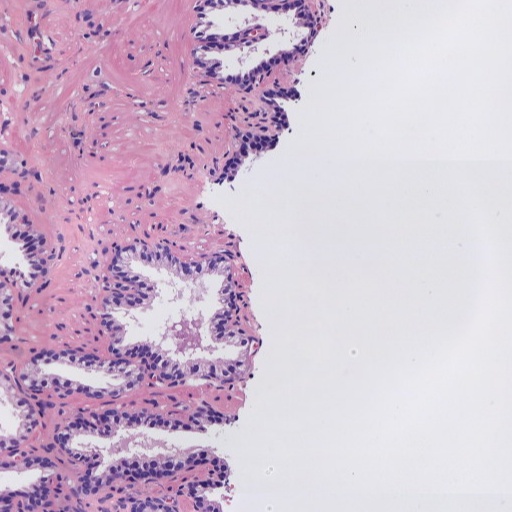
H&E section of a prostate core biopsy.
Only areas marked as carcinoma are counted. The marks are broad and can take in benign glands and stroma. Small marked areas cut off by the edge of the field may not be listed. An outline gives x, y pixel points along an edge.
No carcinoma. Benign prostate.